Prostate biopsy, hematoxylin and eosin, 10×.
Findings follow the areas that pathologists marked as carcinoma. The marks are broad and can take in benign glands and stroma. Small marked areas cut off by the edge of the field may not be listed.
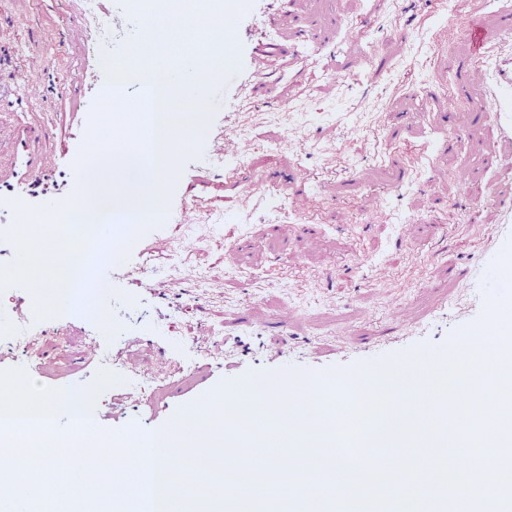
Benign prostatic tissue; no carcinoma.